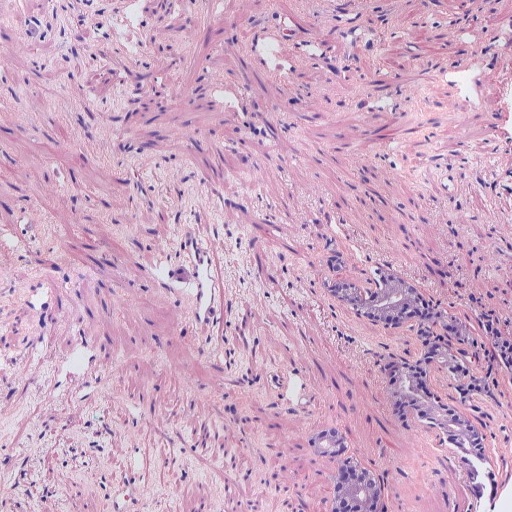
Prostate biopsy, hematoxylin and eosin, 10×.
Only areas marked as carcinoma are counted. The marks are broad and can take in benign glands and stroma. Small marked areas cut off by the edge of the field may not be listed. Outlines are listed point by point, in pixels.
Adenocarcinoma of the prostate, Gleason pattern 4 in about 10% of the tissue.
Pattern 4:
(305, 439) (310, 451) (336, 468) (330, 511) (393, 511) (381, 489) (381, 479) (356, 461) (359, 448) (350, 435) (328, 425)
(333, 251) (327, 264) (328, 272) (321, 275) (321, 284) (341, 311) (355, 323) (378, 328) (397, 324) (416, 347) (418, 357) (411, 363) (400, 366) (383, 362) (377, 368) (385, 385) (391, 419) (401, 432) (411, 432) (414, 423) (419, 422) (445, 437) (450, 451) (472, 474) (463, 507) (451, 511) (473, 511) (496, 493) (499, 483) (488, 450) (488, 437) (474, 420) (463, 419) (451, 410) (448, 399) (430, 383) (430, 377) (436, 372) (449, 394) (464, 407) (484, 403) (489, 411) (494, 411) (504, 399) (501, 382) (511, 391) (511, 335) (496, 326) (494, 311) (489, 306) (479, 307) (473, 318) (475, 331) (472, 333) (455, 312) (440, 307) (409, 286) (407, 276) (373, 264) (369, 278) (375, 288) (372, 291) (358, 288) (342, 279) (349, 272) (348, 253) (343, 249)